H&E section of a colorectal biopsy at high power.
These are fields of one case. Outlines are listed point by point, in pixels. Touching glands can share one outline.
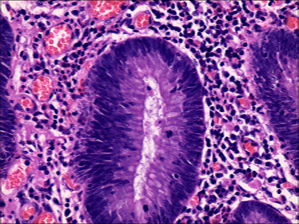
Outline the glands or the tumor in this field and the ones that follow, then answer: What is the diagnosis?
Glands in the picture above:
0,16 0,177 4,177 10,164 9,159 15,152 10,130 15,124 14,112 6,98 5,86 9,75 9,52 14,49 14,36 7,21
161,37 113,43 89,71 95,119 77,132 70,164 93,223 172,223 195,188 207,93 191,60
226,223 291,223 276,209 257,200 242,201
270,30 250,45 256,92 269,107 271,130 298,168 298,29
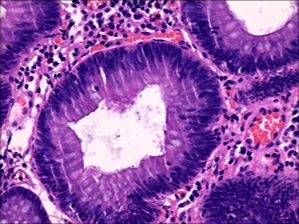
Glands in the picture above:
59,0 0,0 0,126 11,97 7,73 60,25
0,193 0,223 50,223 39,198 30,190 12,187
192,52 164,40 94,53 54,85 32,153 55,205 76,223 150,223 150,200 204,167 219,141 208,128 222,100
180,0 190,39 230,73 298,63 298,0
202,213 203,223 298,223 298,180 238,175 212,185
298,70 254,83 250,90 240,91 241,101 245,104 256,103 269,96 278,95 294,85 298,86
Low-grade intraepithelial neoplasia.